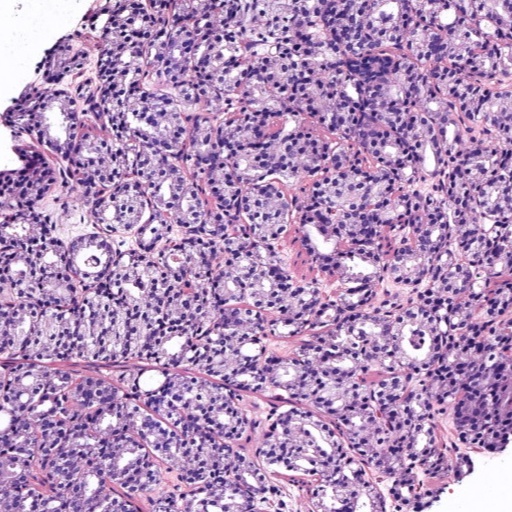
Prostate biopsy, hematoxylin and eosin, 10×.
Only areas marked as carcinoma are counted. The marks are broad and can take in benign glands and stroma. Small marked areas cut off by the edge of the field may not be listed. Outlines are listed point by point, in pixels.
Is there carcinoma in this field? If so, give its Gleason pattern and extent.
Yes: adenocarcinoma, Gleason pattern 4.
Pattern 4 in nearly all of the tissue.
Cribriform pattern: absent.
Pattern 4:
110,0 0,166 0,511 403,511 511,404 511,0